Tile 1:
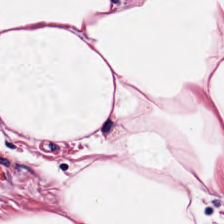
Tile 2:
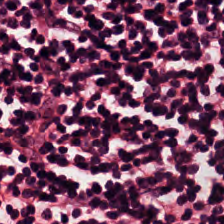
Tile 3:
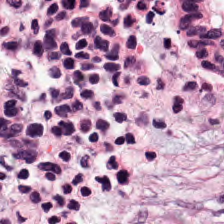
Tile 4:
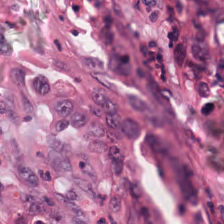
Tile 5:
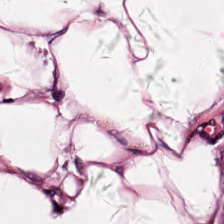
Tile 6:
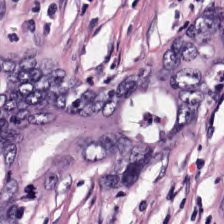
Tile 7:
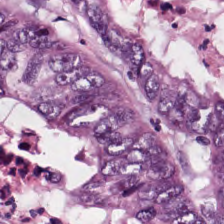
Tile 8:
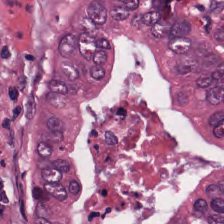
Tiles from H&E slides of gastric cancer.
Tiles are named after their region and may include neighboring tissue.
Tile 1: adipose tissue.
Tile 2: lymphocyte aggregate.
Tile 3: lymphocyte aggregate.
Tile 4: tumor epithelium.
Tile 5: adipose tissue.
Tile 6: tumor epithelium.
Tile 7: tumor epithelium.
Tile 8: tumor epithelium.